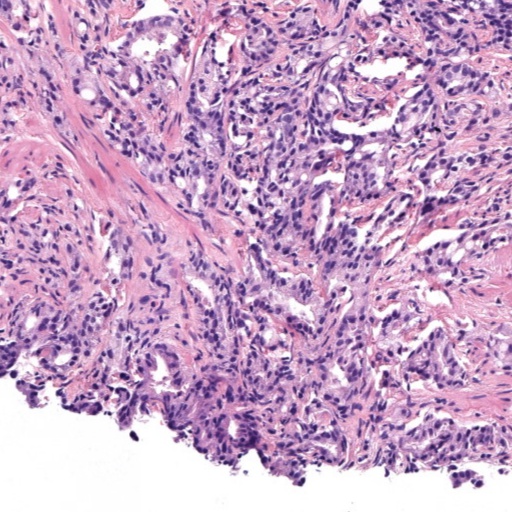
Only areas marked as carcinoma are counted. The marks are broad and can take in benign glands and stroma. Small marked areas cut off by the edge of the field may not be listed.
Prostate needle biopsy, H&E, 10×.
Diagnosis: adenocarcinoma
Gleason pattern 4: under 5% of the tissue